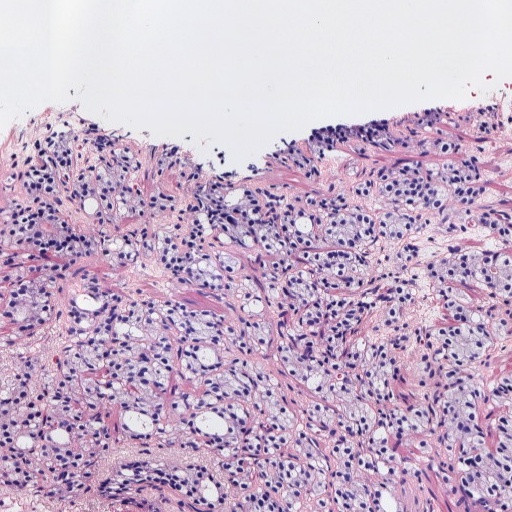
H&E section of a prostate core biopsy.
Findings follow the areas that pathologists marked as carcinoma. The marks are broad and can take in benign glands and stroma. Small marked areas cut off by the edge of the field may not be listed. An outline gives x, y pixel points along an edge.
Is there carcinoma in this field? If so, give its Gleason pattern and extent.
Yes: adenocarcinoma, Gleason pattern 4.
Pattern 4 in nearly all of the tissue.
No cribriform glands.
Pattern 4:
511,125 319,137 233,187 80,133 8,152 0,511 511,511